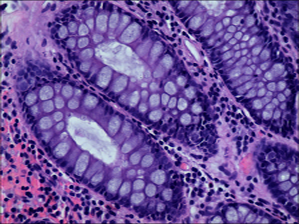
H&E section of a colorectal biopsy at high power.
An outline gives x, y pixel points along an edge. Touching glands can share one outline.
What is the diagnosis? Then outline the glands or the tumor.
Benign colorectal glands without dysplasia.
Crypts:
(24, 62) (23, 109) (61, 172) (139, 216) (189, 223) (182, 176) (154, 139) (83, 86)
(56, 14) (51, 36) (79, 72) (132, 115) (207, 156) (215, 153) (209, 100) (167, 41) (107, 0) (84, 0)
(169, 0) (255, 122) (283, 136) (291, 135) (298, 79) (291, 59) (278, 50) (267, 28) (257, 21) (254, 0)
(209, 223) (280, 223) (277, 219) (274, 219) (269, 214) (258, 209) (254, 205) (241, 203) (232, 203) (224, 205) (220, 211) (215, 213)
(267, 146) (258, 156) (265, 183) (278, 201) (298, 219) (298, 151) (282, 143)